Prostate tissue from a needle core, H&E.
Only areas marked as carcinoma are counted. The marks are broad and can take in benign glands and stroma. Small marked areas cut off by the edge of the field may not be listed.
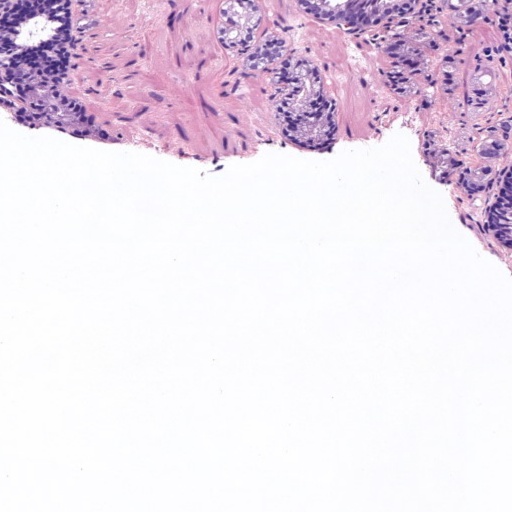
Adenocarcinoma of the prostate, Gleason pattern 4 in about 20% of the tissue.
No cribriform glands.